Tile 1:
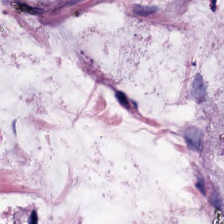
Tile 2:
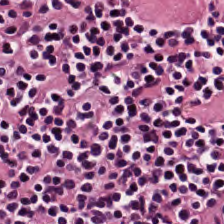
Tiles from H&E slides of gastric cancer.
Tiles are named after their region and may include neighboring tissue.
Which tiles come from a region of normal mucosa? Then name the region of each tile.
None of them.
Tile 1: mucus.
Tile 2: lymphocyte aggregate.